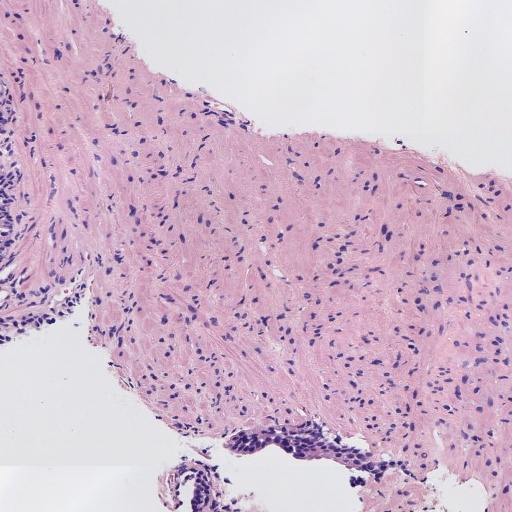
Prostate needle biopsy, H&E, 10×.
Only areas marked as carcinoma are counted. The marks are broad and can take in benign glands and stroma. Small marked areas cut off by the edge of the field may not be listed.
No carcinoma. Benign prostate.